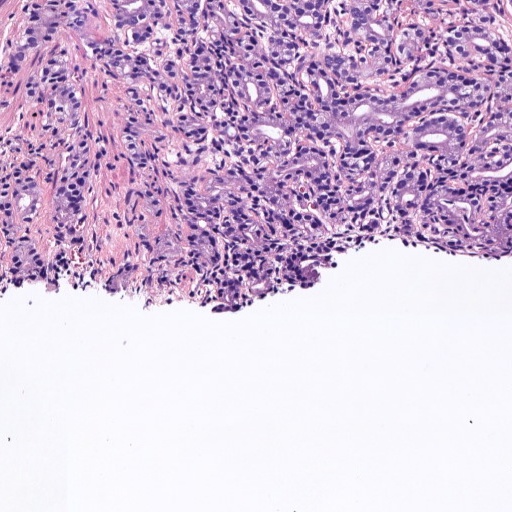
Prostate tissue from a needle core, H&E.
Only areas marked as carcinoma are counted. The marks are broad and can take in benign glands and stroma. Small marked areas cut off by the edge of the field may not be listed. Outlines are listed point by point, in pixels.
Adenocarcinoma of the prostate, Gleason pattern 4 in about 90% of the tissue.
Pattern 4:
0,0 0,106 35,59 46,113 0,205 8,274 111,231 180,278 355,231 511,247 511,0